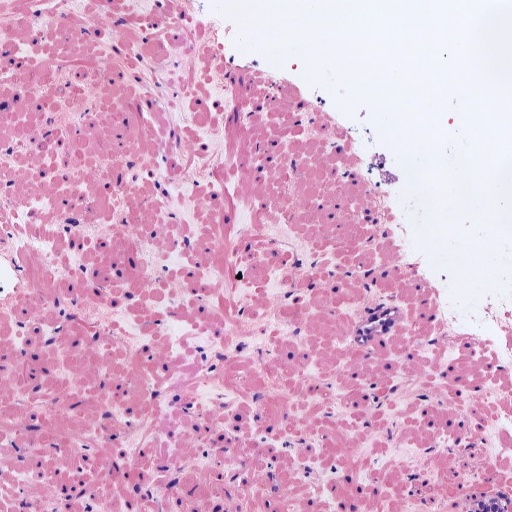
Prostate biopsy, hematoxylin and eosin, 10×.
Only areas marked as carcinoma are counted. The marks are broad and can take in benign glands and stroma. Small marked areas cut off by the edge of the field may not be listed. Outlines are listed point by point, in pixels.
Benign prostatic tissue; no carcinoma.